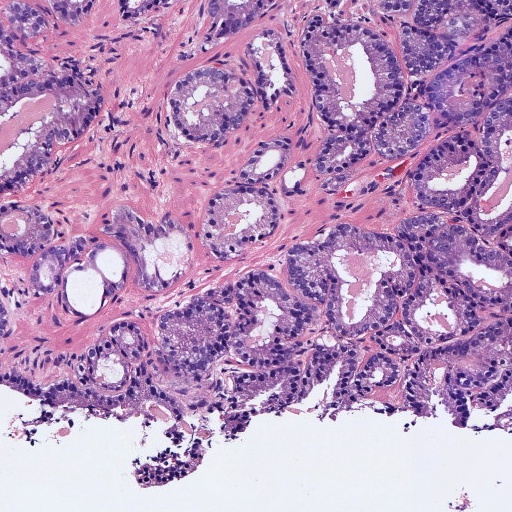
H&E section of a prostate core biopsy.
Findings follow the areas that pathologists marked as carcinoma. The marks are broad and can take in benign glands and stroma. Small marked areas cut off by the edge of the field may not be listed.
Diagnosis: adenocarcinoma of the prostate
Gleason pattern 3: nearly all of the tissue